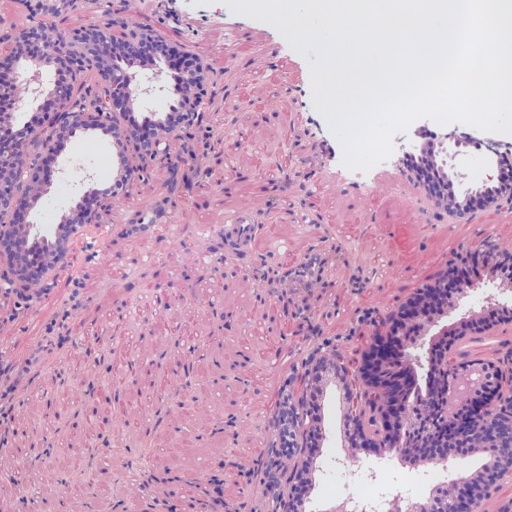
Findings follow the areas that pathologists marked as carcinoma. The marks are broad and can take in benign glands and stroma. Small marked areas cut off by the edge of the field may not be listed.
Prostate tissue from a needle core, H&E.
No carcinoma. Benign prostate.